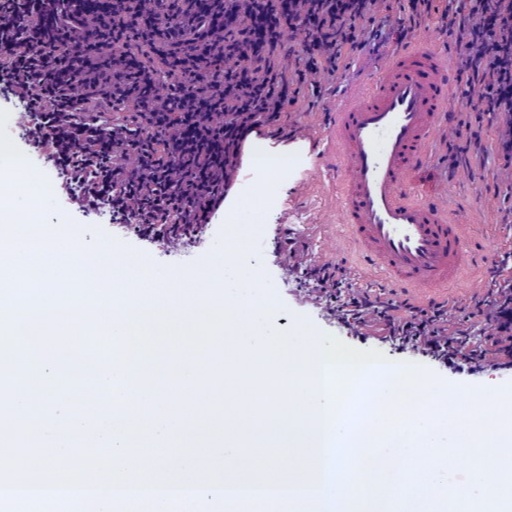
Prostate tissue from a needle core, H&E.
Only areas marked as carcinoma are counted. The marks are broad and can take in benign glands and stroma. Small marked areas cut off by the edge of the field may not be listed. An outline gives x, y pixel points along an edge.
Adenocarcinoma of the prostate, Gleason pattern 5 in about 65% of the tissue.
Pattern 5:
0,105 79,215 189,256 313,77 408,46 450,0 0,0
511,373 511,235 490,287 471,296 395,293 354,277 326,256 304,258 280,277 303,309 314,309 321,322 351,342 379,344 391,357 426,359 454,377 500,380
477,0 455,47 467,74 511,129 511,0